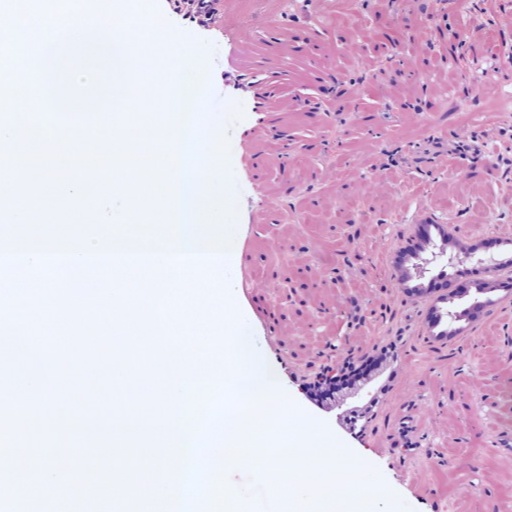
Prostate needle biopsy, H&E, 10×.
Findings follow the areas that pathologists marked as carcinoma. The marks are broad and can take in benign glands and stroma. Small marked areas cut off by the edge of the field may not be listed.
No carcinoma. Benign prostate.